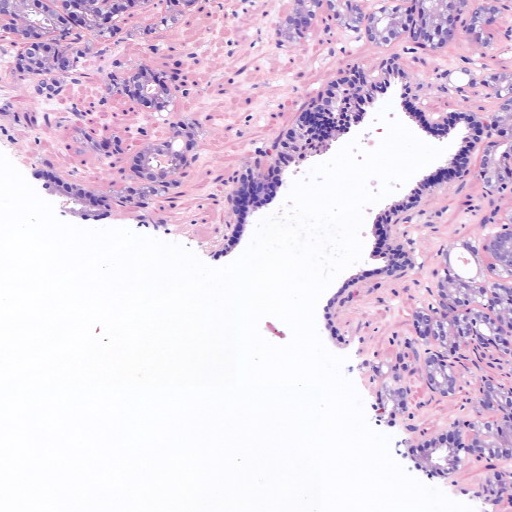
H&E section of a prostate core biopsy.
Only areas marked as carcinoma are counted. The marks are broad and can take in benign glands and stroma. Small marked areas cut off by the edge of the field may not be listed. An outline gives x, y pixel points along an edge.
Adenocarcinoma of the prostate, Gleason pattern 3 in about 50% of the tissue.
Pattern 3:
(0, 143) (76, 218) (160, 222) (224, 158) (260, 73) (458, 61) (477, 0) (0, 0)
(496, 0) (506, 7) (507, 14) (501, 23) (500, 39) (480, 72) (482, 112) (474, 142) (473, 176) (487, 194) (511, 197) (511, 0)